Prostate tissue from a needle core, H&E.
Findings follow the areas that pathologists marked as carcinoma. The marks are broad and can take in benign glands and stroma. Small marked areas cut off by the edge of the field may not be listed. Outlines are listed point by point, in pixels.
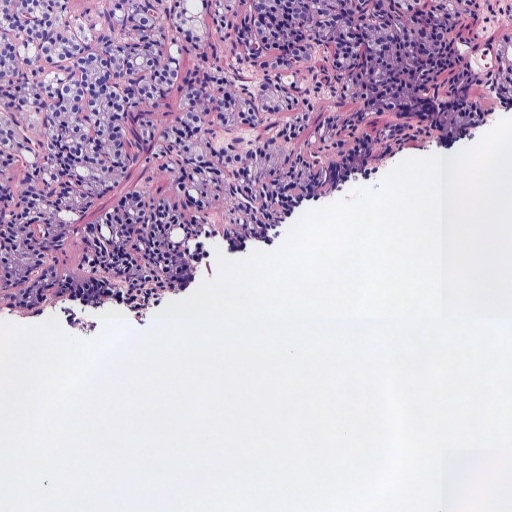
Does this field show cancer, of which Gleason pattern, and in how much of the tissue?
Yes: adenocarcinoma, Gleason pattern 4.
Pattern 4 in nearly all of the tissue.
Cribriform pattern: absent.
Pattern 4:
(0, 308) (155, 289) (193, 234) (492, 106) (511, 0) (0, 0)